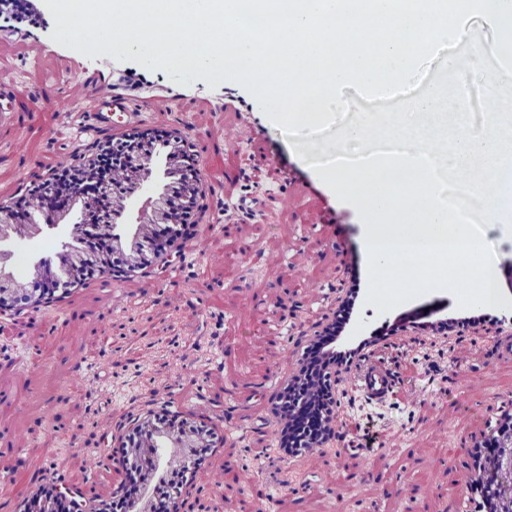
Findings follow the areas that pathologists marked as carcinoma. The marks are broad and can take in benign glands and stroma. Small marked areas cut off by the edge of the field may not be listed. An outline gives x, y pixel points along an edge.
H&E section of a prostate core biopsy.
No carcinoma. Benign prostate.